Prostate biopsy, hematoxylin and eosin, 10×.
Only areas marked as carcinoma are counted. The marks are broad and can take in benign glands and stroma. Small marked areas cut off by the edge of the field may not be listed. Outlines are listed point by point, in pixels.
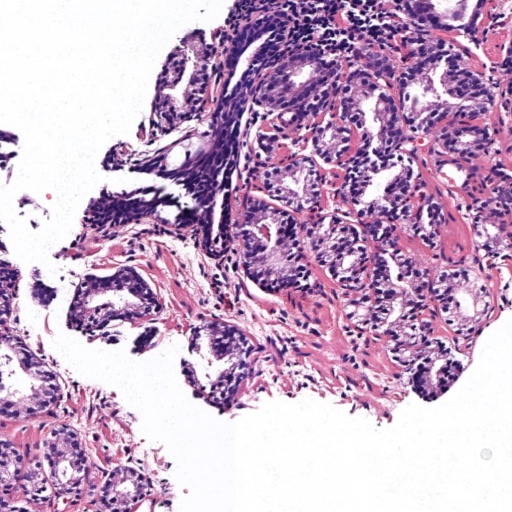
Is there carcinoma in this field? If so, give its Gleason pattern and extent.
Yes: adenocarcinoma of the prostate, Gleason pattern 4.
Pattern 4 in under 5% of the tissue.
Pattern 4:
74,423 0,439 0,511 60,511 64,508 59,499 86,488 94,453